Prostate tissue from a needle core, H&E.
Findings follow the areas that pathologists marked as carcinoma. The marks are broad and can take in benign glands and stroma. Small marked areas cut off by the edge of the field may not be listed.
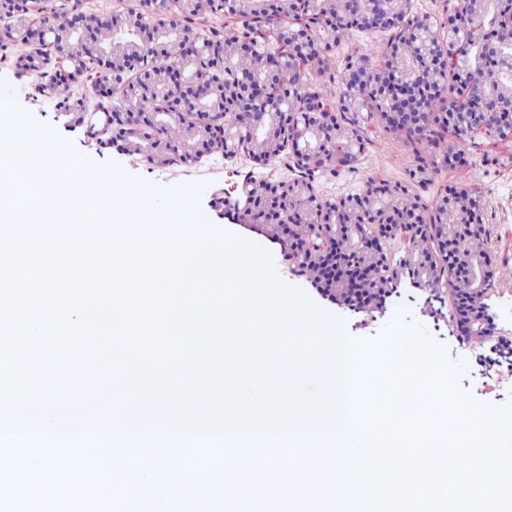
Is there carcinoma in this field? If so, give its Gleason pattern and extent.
Yes: prostatic adenocarcinoma, Gleason pattern 4.
Pattern 4 in nearly all of the tissue.